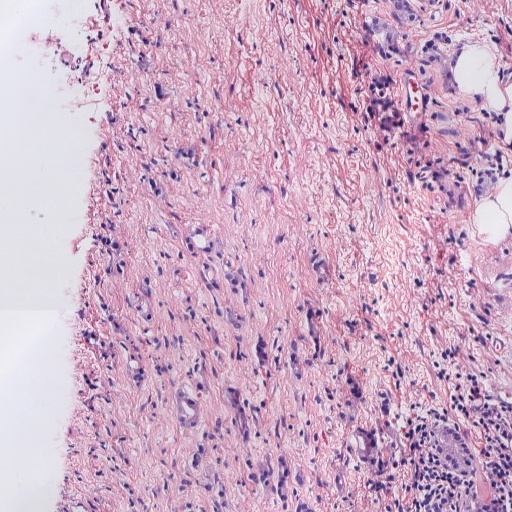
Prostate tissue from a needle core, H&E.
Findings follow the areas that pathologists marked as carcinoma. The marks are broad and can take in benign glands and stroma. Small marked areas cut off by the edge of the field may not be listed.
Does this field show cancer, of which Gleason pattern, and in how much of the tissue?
Yes: adenocarcinoma, Gleason pattern 5.
Pattern 5 in about 50% of the tissue.